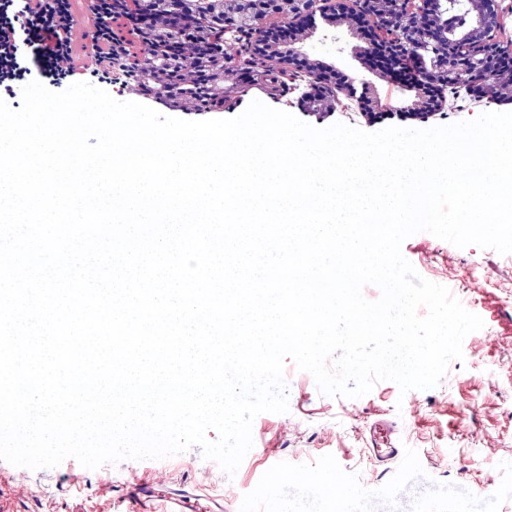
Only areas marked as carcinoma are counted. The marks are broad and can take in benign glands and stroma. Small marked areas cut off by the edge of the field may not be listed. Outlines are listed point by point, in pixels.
H&E section of a prostate core biopsy.
Adenocarcinoma of the prostate, Gleason pattern 4 in about 15% of the tissue.
Cribriform pattern: absent.
Pattern 4:
(121, 0) (129, 5) (137, 32) (151, 50) (140, 64) (142, 93) (174, 110) (206, 112) (235, 106) (255, 87) (263, 63) (250, 56) (248, 47) (258, 27) (282, 15) (304, 15) (334, 3) (372, 2)